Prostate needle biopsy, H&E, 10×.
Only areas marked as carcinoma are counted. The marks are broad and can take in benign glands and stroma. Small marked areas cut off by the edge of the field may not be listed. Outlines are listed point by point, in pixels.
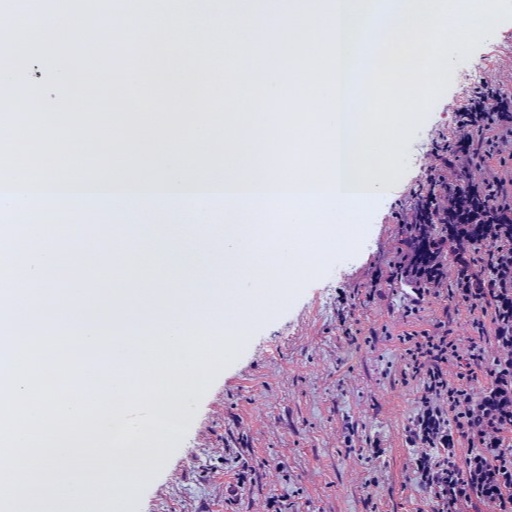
Diagnosis: prostatic adenocarcinoma
Gleason pattern 5: nearly all of the tissue
Pattern 5:
(511, 24) (455, 74) (372, 248) (221, 380) (142, 511) (511, 511)